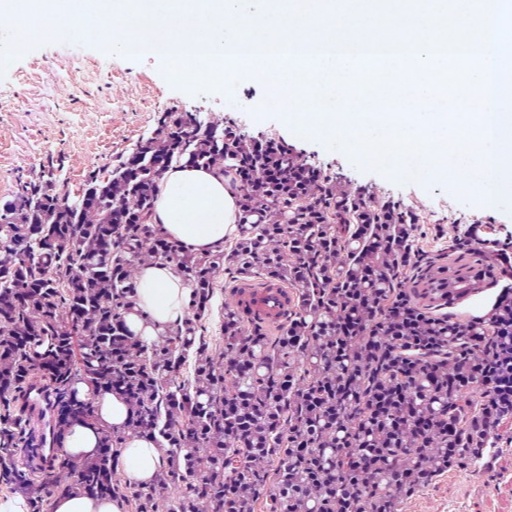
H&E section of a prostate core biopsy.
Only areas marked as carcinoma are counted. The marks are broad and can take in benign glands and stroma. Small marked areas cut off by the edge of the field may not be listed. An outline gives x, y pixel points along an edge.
Adenocarcinoma of the prostate, Gleason pattern 5 in about 70% of the tissue.
Pattern 5:
0,186 0,471 32,386 59,412 84,377 132,397 144,423 174,403 119,308 140,260 198,267 154,215 160,178 184,166 246,199 294,202 241,238 223,269 293,283 302,303 295,326 264,333 229,318 212,285 197,282 185,326 161,343 179,391 163,427 169,468 138,488 130,511 435,511 508,442 511,308 491,329 420,326 403,293 420,261 463,238 466,219 370,182 306,199 321,185 313,158 210,113 171,113 177,106 104,156 45,158